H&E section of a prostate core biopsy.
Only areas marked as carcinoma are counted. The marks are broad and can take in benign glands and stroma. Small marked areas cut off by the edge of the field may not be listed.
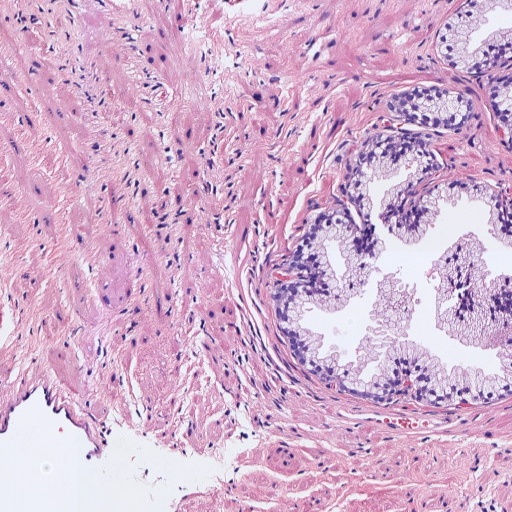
Benign prostatic tissue; no carcinoma.